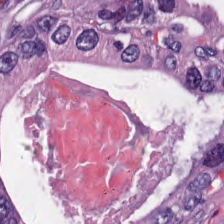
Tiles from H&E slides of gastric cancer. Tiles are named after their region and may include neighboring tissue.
Tumor epithelium.